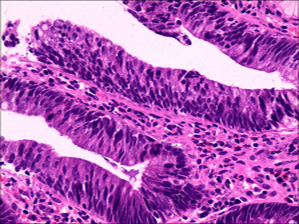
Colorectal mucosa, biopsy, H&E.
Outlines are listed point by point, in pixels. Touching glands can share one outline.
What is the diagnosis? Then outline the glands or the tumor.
High-grade intraepithelial neoplasia.
Glands:
0,75 0,108 42,116 80,147 124,165 144,162 146,168 142,184 135,190 94,163 59,156 48,144 6,141 2,137 1,160 13,163 16,170 35,172 40,181 105,213 110,223 163,223 171,214 196,207 200,195 184,179 190,168 184,166 186,159 179,148 159,143 101,113 87,112 87,105 79,99
18,21 10,21 5,25 3,39 6,46 13,46 18,42 16,36 16,27
31,40 30,51 39,60 74,70 82,78 133,101 173,105 187,114 240,125 247,130 263,132 272,125 280,130 298,130 298,38 265,38 245,33 245,27 225,21 225,12 219,12 209,0 122,1 138,20 156,33 189,44 190,40 180,30 182,25 196,37 218,45 244,66 279,71 296,87 245,90 207,79 197,72 155,68 108,39 86,33 68,21 41,23
298,207 286,203 255,203 205,223 298,223